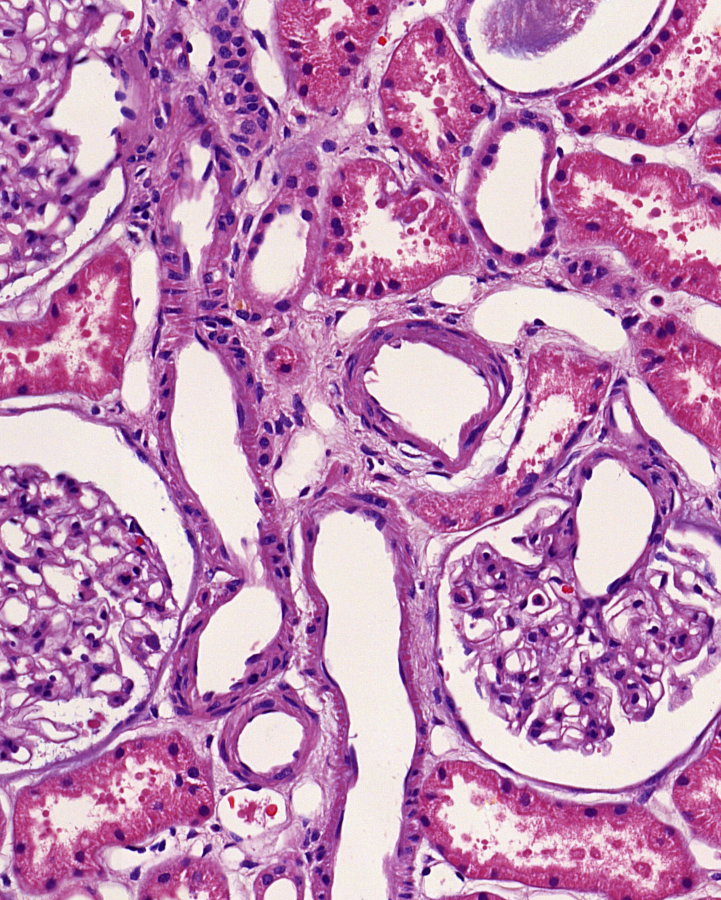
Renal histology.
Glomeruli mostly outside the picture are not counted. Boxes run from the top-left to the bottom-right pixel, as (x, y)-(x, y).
2 glomeruli, none sclerotic.
Non-sclerosed:
- (0, 407)-(200, 788) (cut by the edge)
- (405, 447)-(720, 815) (cut by the edge)